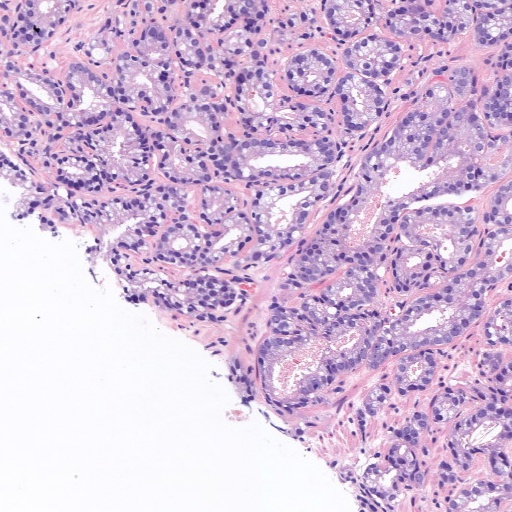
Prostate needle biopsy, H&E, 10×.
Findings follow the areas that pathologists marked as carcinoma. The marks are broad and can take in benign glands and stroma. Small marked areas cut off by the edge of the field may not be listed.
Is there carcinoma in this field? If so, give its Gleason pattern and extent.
Yes: adenocarcinoma, Gleason pattern 3.
Pattern 3 in nearly all of the tissue.